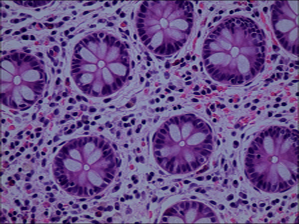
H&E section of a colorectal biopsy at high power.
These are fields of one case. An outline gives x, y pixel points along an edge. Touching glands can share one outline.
Crypts in the picture above:
12,50 8,55 0,55 0,103 26,109 41,96 45,83 43,63 33,55
100,137 72,139 56,155 53,173 56,182 66,192 78,196 99,192 115,175 115,156
101,33 87,35 77,43 71,69 77,85 94,96 108,95 117,90 129,72 127,45
144,0 136,15 139,36 157,54 174,53 190,32 190,0
193,114 174,115 154,133 154,157 162,168 171,173 189,172 209,156 212,145 210,128
159,223 218,223 215,213 201,202 181,201 168,208
228,15 206,37 202,52 203,64 210,76 226,84 246,83 263,69 263,31 249,18
298,130 274,126 252,142 247,152 245,174 255,189 284,191 298,183
275,0 271,6 271,22 282,46 298,55 298,0
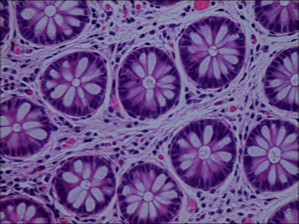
Crypts in the picture above:
6,0 0,0 0,39 4,37 8,30 8,12
1,102 0,153 19,156 37,152 51,132 51,123 43,108 23,96
0,195 0,223 49,223 49,212 28,194 13,192
17,0 19,31 35,43 73,39 89,18 85,0
69,53 52,63 42,75 44,98 55,109 67,114 90,116 104,98 105,60 97,53
74,156 58,168 54,178 55,188 62,204 78,215 86,216 106,206 114,192 114,179 110,164 104,158
154,47 134,50 119,70 119,97 132,117 155,118 179,97 177,71 167,55
140,163 123,175 118,187 122,218 125,223 167,223 176,215 181,193 166,170 150,163
213,119 191,121 174,136 170,147 171,159 180,178 202,189 220,183 232,169 235,160 234,135 224,124
210,16 191,24 179,41 184,68 198,87 227,85 243,65 244,36 230,20
287,121 264,120 246,141 245,172 257,192 281,190 298,180 298,127
255,0 256,19 271,33 288,35 298,32 298,0
276,54 262,82 271,104 298,111 298,47
298,201 289,202 281,207 267,221 267,223 298,223
Findings: benign colorectal glands without dysplasia.